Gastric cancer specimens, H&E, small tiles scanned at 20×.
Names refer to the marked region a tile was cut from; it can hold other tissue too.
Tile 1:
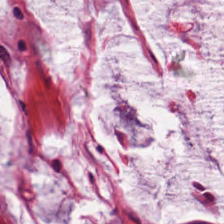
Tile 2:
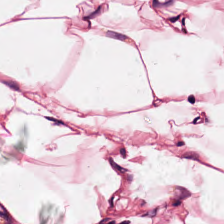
Tile 1: mucin.
Tile 2: adipose tissue.